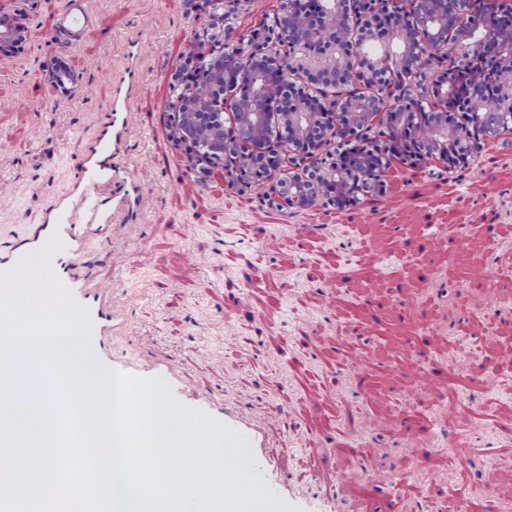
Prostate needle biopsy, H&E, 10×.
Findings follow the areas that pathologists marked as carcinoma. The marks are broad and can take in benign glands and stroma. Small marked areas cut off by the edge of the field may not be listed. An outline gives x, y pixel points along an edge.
Adenocarcinoma of the prostate, Gleason pattern 4 in about 35% of the tissue.
Pattern 4:
(0, 0) (0, 64) (10, 67) (27, 55) (51, 98) (61, 105) (79, 103) (86, 94) (80, 47) (95, 29) (90, 8) (51, 0)
(169, 0) (157, 136) (193, 196) (377, 216) (396, 164) (465, 172) (511, 140) (511, 0)